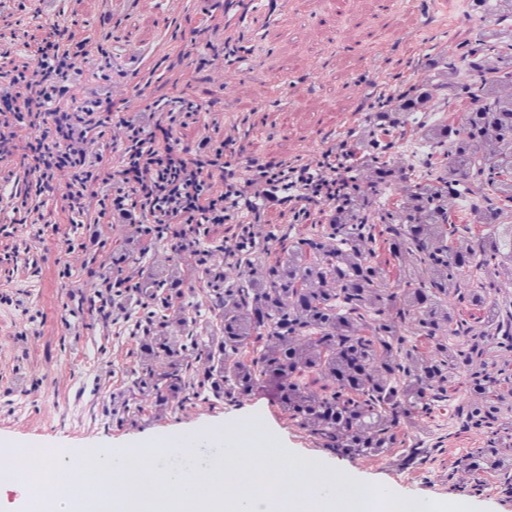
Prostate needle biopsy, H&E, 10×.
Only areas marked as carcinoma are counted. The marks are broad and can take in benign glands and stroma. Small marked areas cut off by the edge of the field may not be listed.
Prostatic adenocarcinoma, Gleason pattern 5 in nearly all of the tissue.